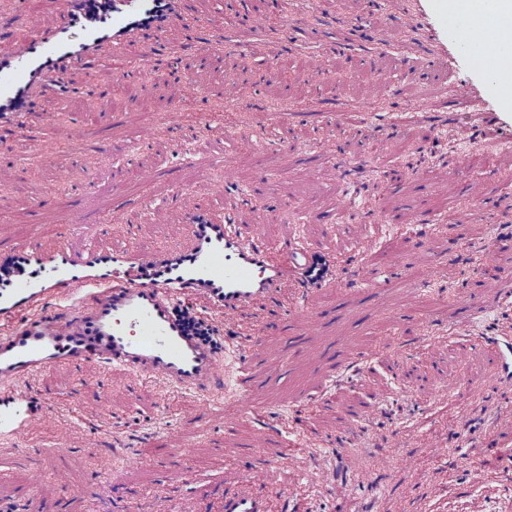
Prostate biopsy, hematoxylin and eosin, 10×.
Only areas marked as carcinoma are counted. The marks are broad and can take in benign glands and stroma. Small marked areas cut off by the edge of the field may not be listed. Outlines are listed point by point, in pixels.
Benign prostatic tissue; no carcinoma.